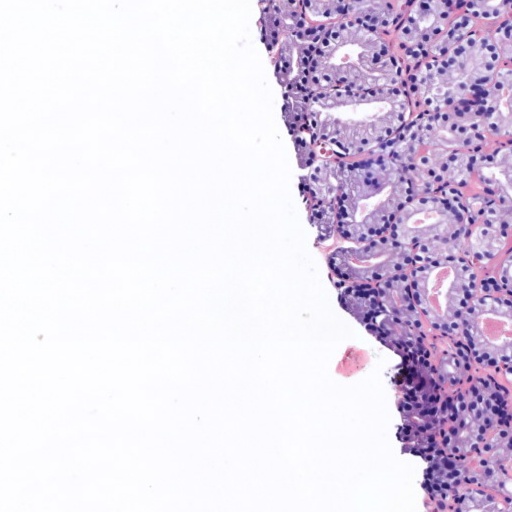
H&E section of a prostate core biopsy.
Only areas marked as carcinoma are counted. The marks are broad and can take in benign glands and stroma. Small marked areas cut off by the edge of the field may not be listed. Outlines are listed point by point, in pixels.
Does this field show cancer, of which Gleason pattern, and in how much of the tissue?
Yes: adenocarcinoma, Gleason pattern 4.
Pattern 4 in about 90% of the tissue.
Pattern 4:
(264, 0) (331, 244) (417, 355) (437, 510) (511, 511) (511, 0)